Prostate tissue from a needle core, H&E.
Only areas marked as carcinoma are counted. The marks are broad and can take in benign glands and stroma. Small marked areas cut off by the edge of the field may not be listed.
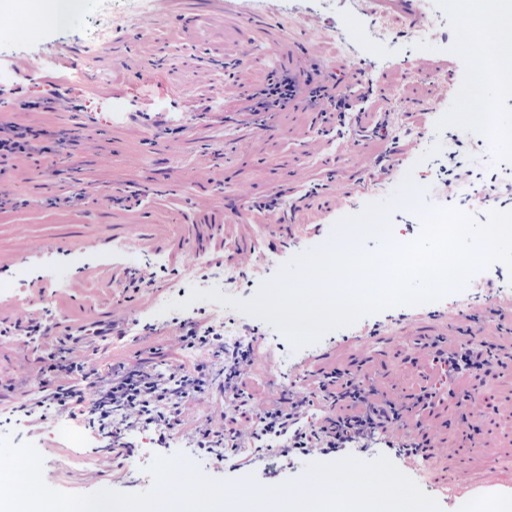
Adenocarcinoma, Gleason pattern 5 in under 5% of the tissue.